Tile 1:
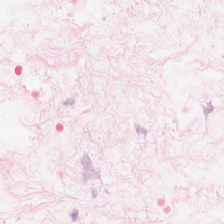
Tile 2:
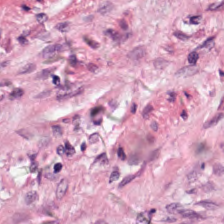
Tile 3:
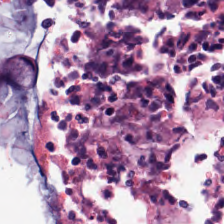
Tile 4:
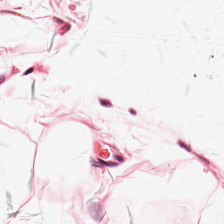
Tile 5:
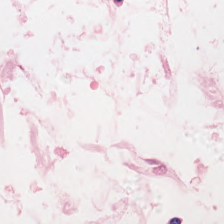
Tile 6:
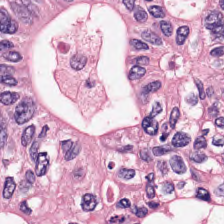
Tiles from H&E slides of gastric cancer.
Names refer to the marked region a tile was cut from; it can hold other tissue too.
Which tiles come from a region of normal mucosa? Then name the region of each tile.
None of them.
Tile 1: mucus.
Tile 2: stroma.
Tile 3: debris.
Tile 4: adipose tissue.
Tile 5: mucus.
Tile 6: tumor epithelium.